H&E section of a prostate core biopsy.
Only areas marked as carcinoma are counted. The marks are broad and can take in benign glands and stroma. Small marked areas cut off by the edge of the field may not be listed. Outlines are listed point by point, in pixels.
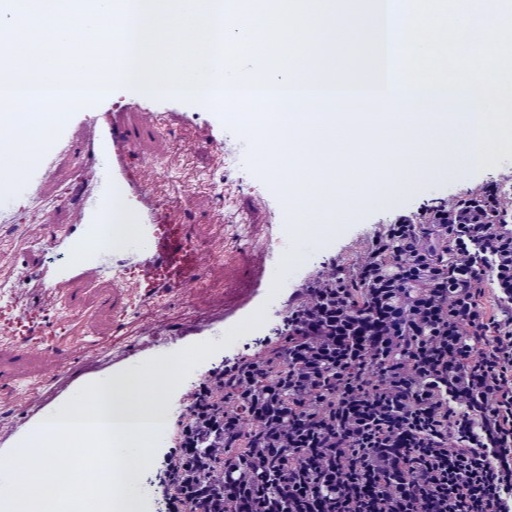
Adenocarcinoma, Gleason pattern 5 in about 60% of the tissue.
Pattern 5:
(511, 164) (336, 249) (263, 334) (200, 371) (164, 511) (511, 511)